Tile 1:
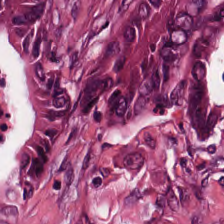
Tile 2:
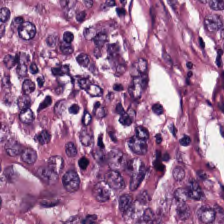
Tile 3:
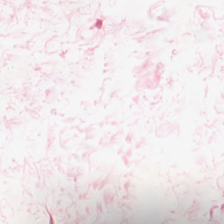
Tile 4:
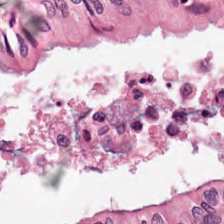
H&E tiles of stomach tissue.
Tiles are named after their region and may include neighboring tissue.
Tile 1: tumor epithelium.
Tile 2: tumor epithelium.
Tile 3: mucin.
Tile 4: debris.